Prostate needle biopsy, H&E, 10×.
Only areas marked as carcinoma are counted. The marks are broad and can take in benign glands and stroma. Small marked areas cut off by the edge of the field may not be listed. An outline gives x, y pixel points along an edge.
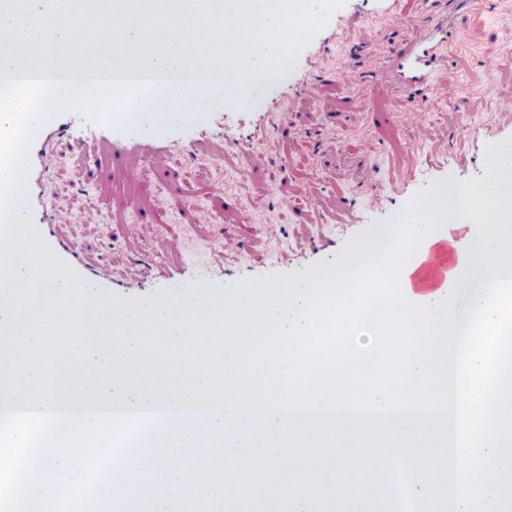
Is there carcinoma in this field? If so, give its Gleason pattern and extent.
No carcinoma. Benign prostate.